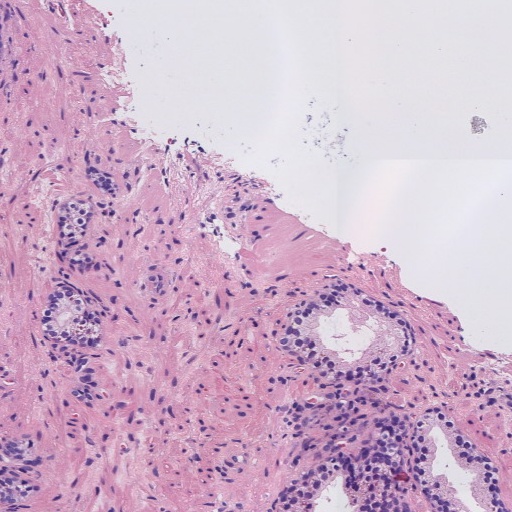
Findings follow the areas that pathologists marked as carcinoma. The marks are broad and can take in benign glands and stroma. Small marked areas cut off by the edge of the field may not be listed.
H&E section of a prostate core biopsy.
Benign prostatic tissue; no carcinoma.